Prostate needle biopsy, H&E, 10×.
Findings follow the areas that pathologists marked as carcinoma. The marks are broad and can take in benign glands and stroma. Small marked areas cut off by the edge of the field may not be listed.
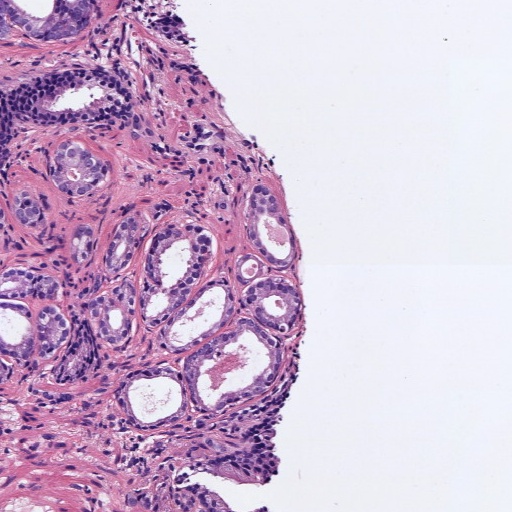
Adenocarcinoma of the prostate, Gleason pattern 3 in about 50% of the tissue.